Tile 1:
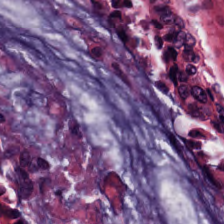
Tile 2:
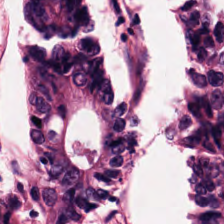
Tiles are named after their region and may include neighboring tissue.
Stomach tissue of gastric cancer patients, hematoxylin and eosin.
Tile 1: mucus.
Tile 2: tumor epithelium.